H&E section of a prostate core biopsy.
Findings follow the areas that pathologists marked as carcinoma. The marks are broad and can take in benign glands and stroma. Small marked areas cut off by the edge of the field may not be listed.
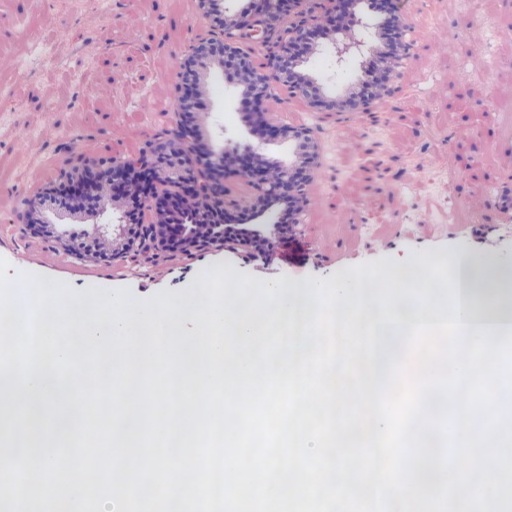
No carcinoma. Benign prostate.